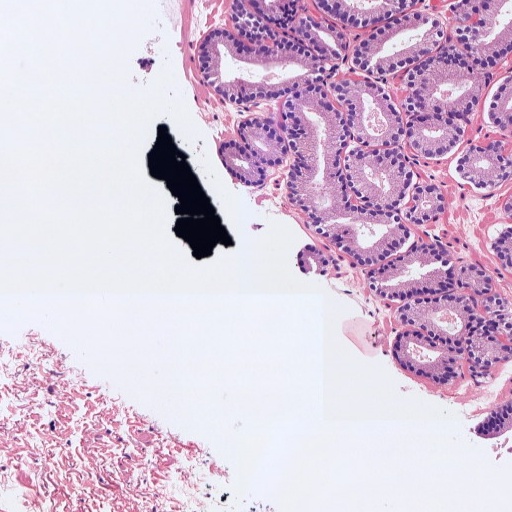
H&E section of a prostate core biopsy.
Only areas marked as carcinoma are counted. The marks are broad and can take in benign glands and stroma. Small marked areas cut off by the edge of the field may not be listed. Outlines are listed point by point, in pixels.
Adenocarcinoma, Gleason pattern 3 in about 70% of the tissue.
Pattern 3:
(213, 0) (210, 80) (235, 151) (384, 313) (424, 386) (511, 448) (511, 0)